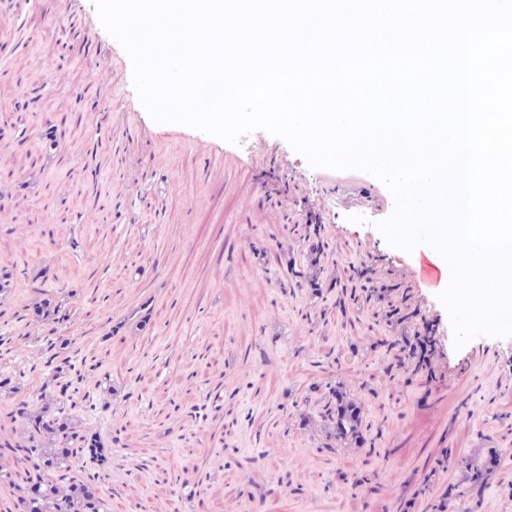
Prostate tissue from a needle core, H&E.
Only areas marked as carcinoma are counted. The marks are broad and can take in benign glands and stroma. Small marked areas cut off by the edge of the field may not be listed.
Prostatic adenocarcinoma, Gleason pattern 5 in about 20% of the tissue.